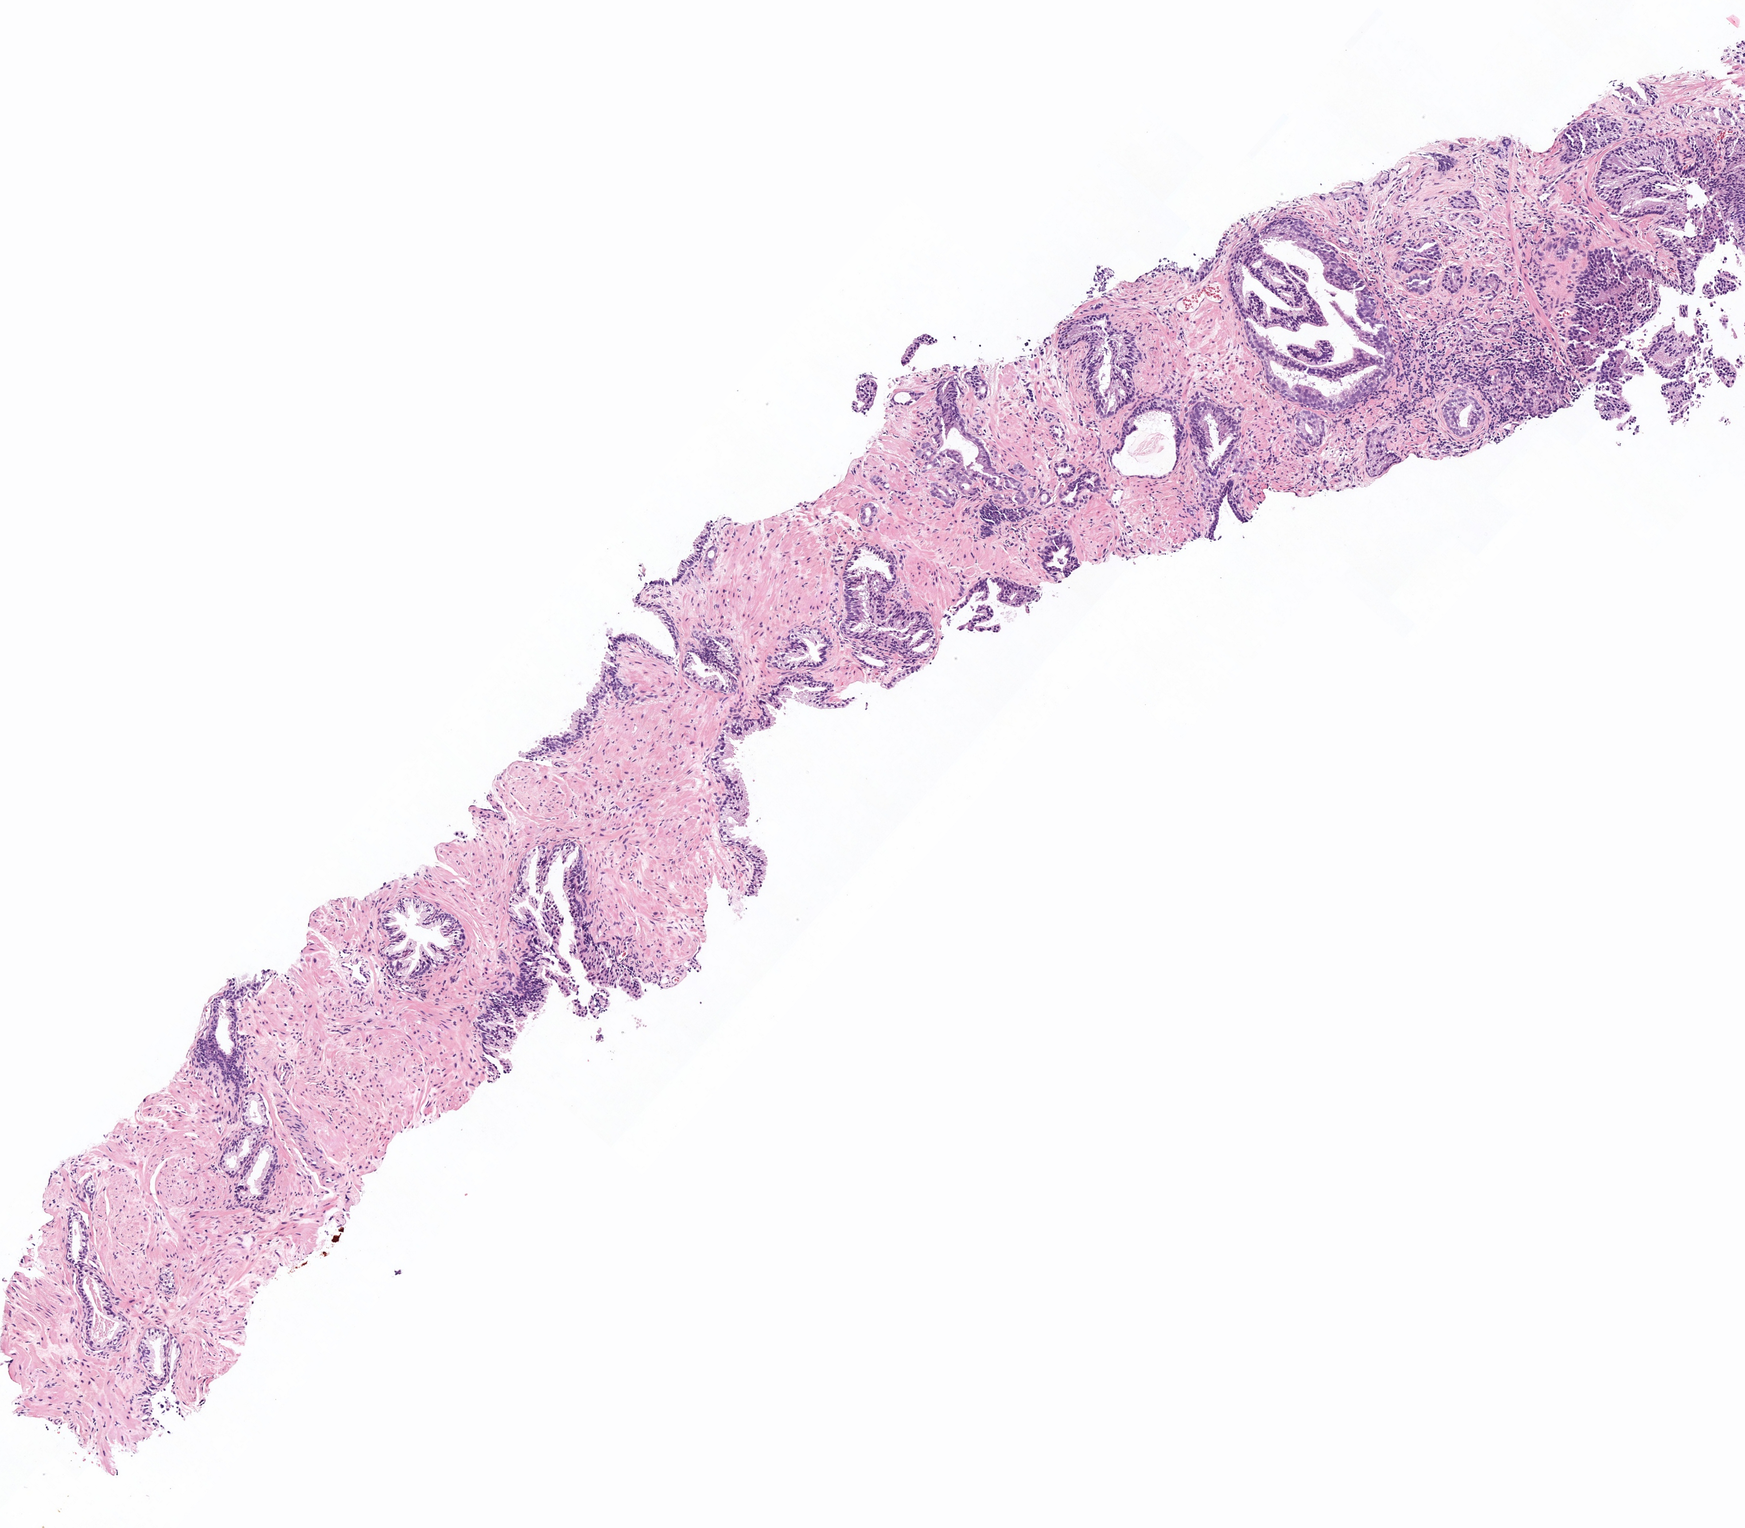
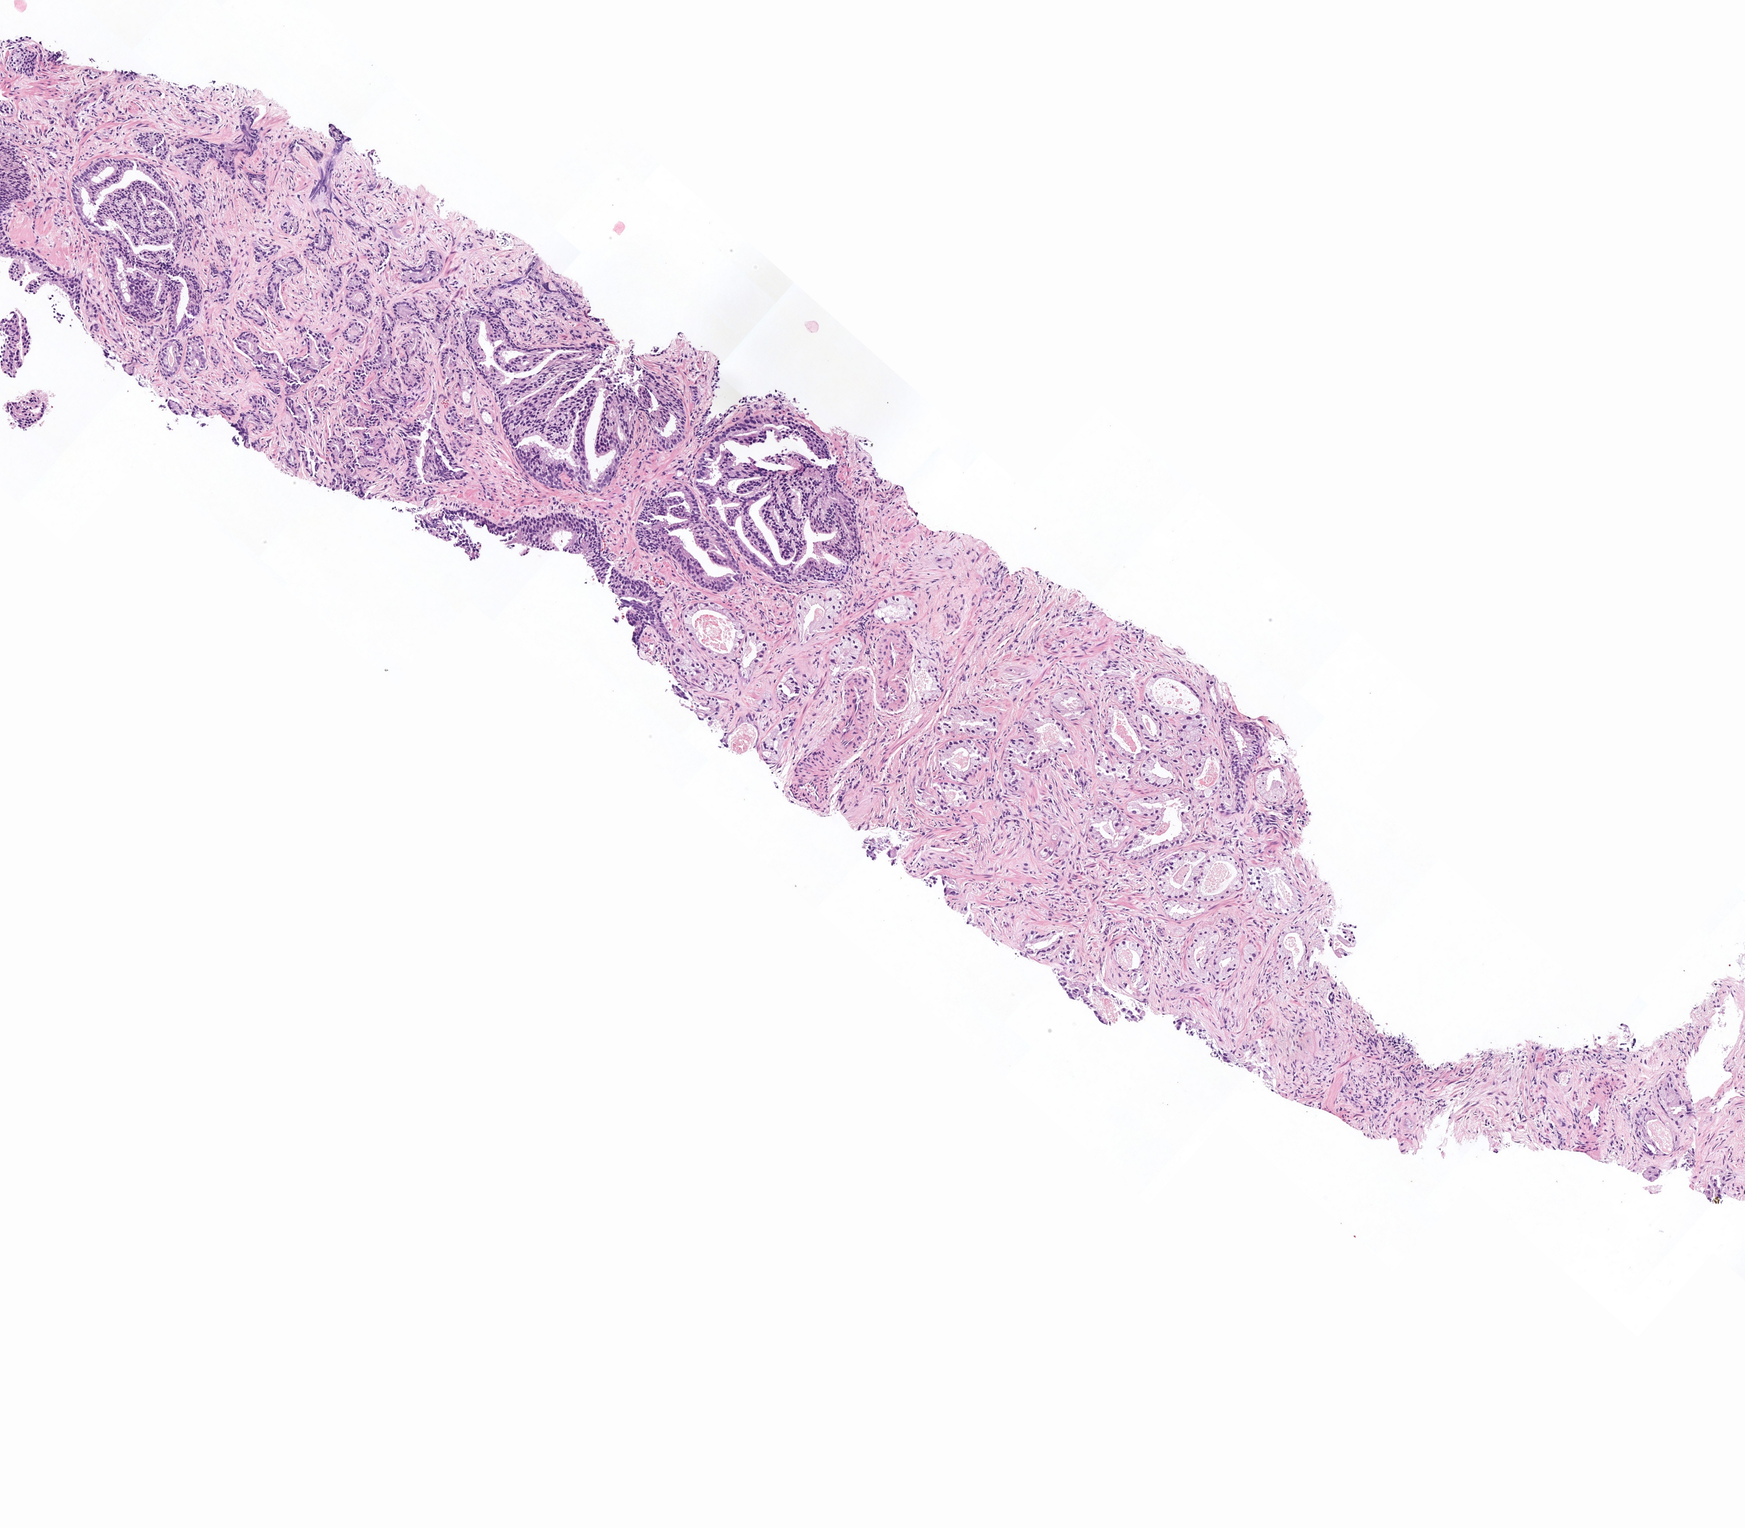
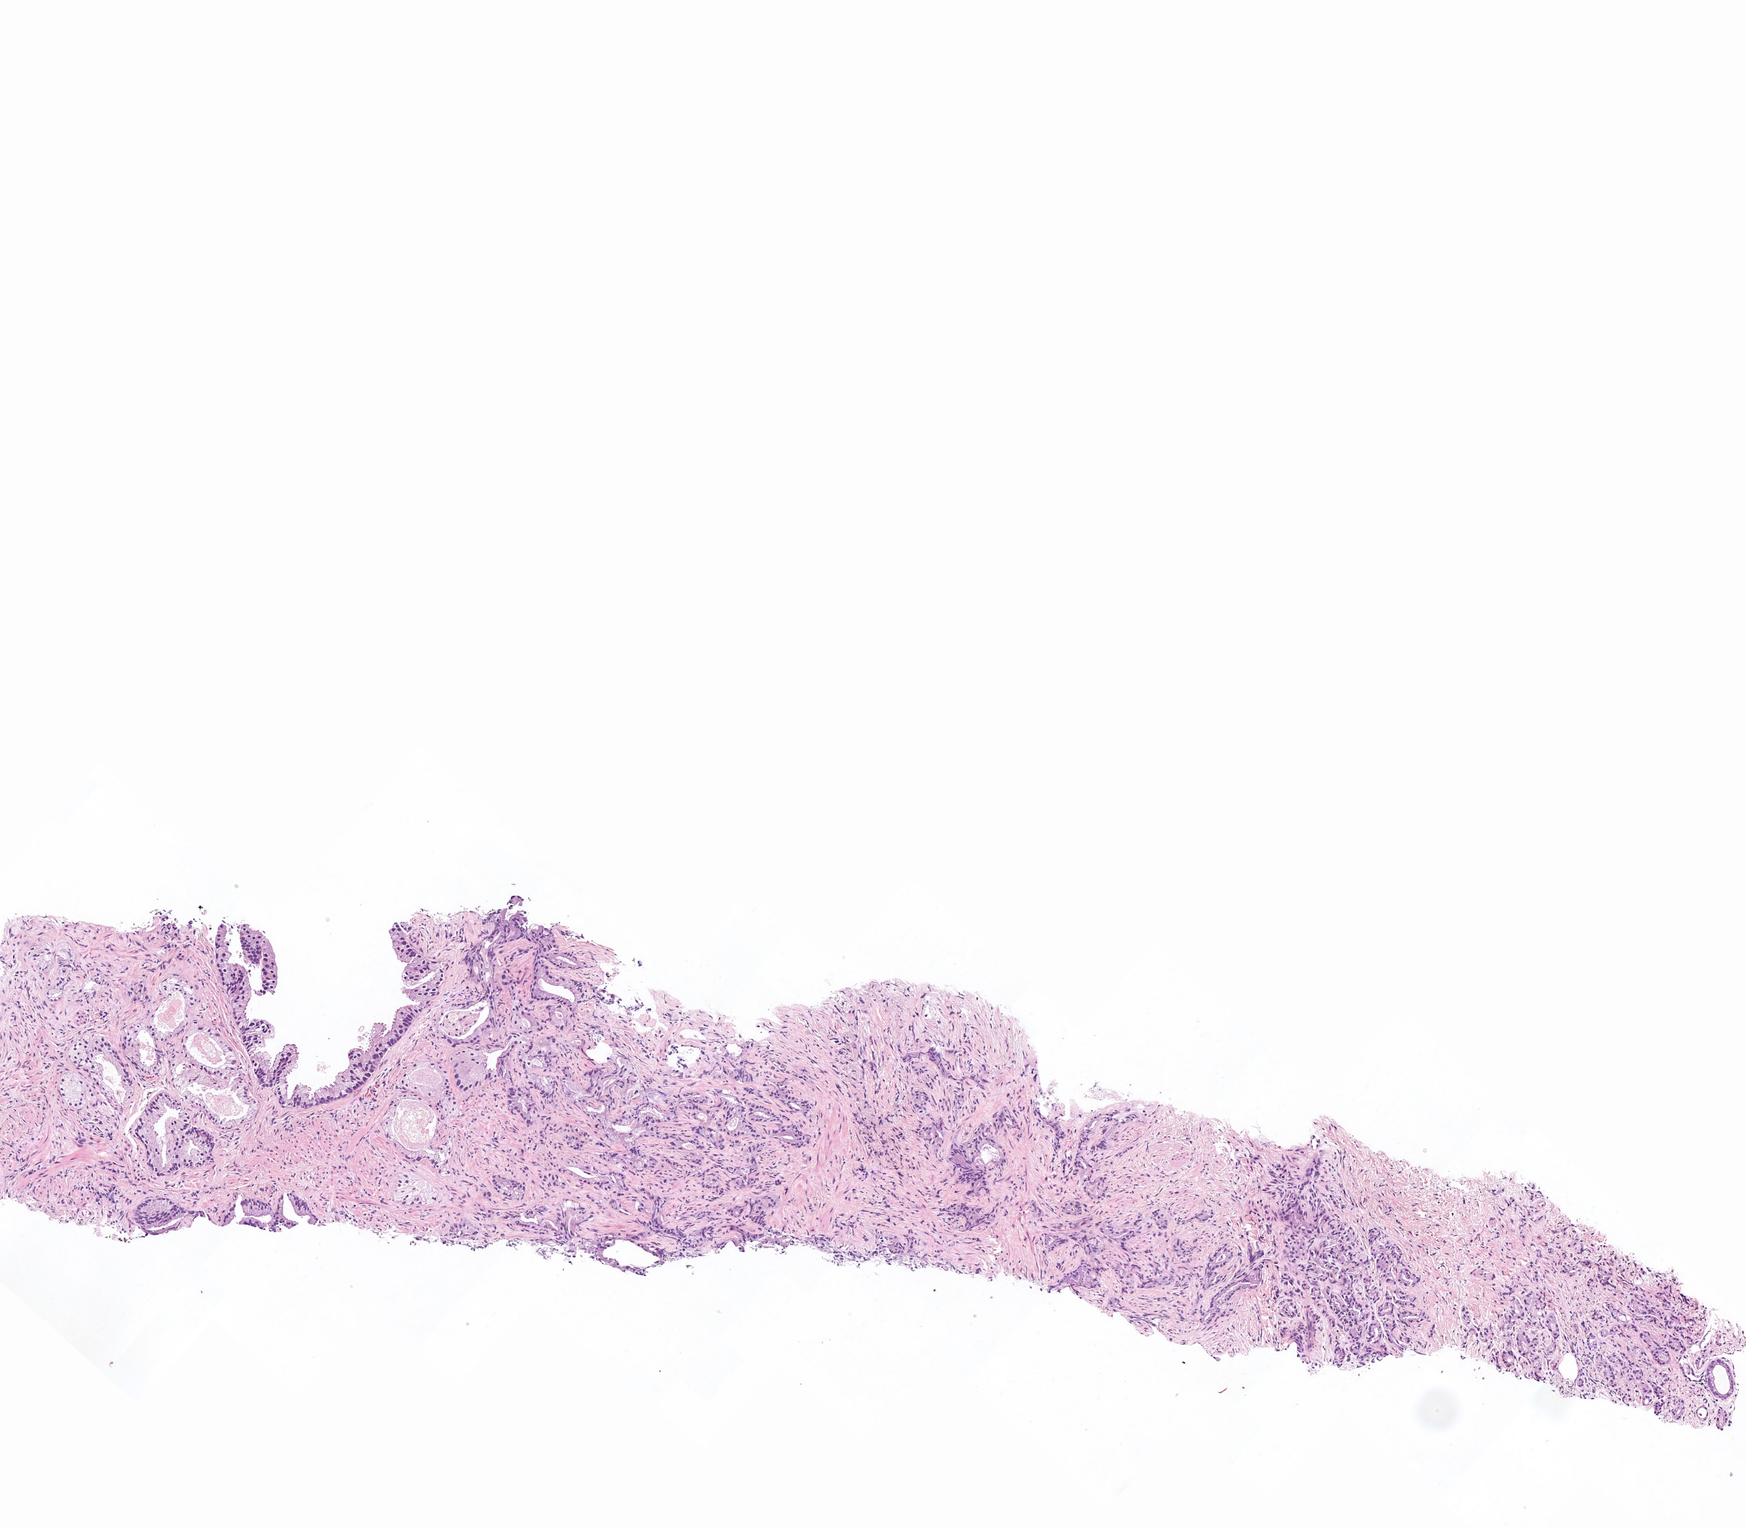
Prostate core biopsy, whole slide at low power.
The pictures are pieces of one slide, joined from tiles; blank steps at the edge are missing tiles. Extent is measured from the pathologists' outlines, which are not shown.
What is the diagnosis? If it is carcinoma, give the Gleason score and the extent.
Adenocarcinoma of the prostate, Gleason score 4+3=7, grade group 3.
Carcinoma involves about 25% of the tissue.
Pattern 4 makes up about 55% of the tumor.